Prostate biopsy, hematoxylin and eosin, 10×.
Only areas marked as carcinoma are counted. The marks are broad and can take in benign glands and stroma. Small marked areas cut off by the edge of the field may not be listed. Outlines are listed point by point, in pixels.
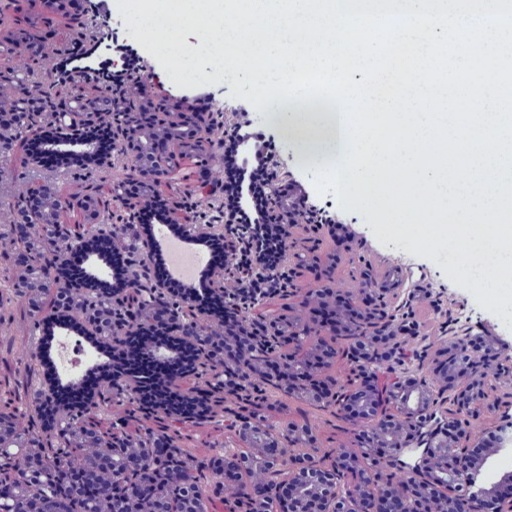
Prostatic adenocarcinoma, Gleason pattern 4 in about 20% and pattern 5 in about 10% of the tissue.
Cribriform pattern: absent.
Pattern 4:
(0, 406) (0, 511) (94, 511) (93, 484) (110, 467) (110, 448) (97, 422) (76, 415) (40, 423)
(511, 359) (481, 333) (457, 336) (386, 398) (289, 511) (511, 511) (511, 467) (484, 478) (489, 461) (511, 451)
Pattern 5:
(110, 511) (206, 511) (200, 493) (204, 491) (215, 500) (225, 498) (228, 494) (224, 485) (230, 483) (234, 488) (233, 492) (239, 496) (264, 499) (284, 488) (282, 481) (270, 477) (275, 469) (308, 467) (319, 460) (320, 456) (314, 452) (304, 452) (286, 461) (262, 459) (258, 464) (259, 474) (256, 469) (248, 466) (255, 459) (251, 450) (239, 448) (235, 451) (235, 459) (210, 457) (210, 469) (202, 479) (195, 472) (196, 462) (186, 446) (177, 437) (166, 433) (154, 451) (147, 443) (137, 443) (129, 449) (124, 462) (131, 474) (115, 482) (109, 498)
(340, 284) (317, 287) (305, 298) (305, 308) (323, 329) (322, 335) (308, 350) (281, 356) (255, 355) (245, 361) (246, 369) (280, 394) (322, 412) (328, 412) (345, 393) (342, 387) (323, 383) (320, 379) (336, 361) (352, 369) (373, 371) (393, 369) (404, 359) (402, 347) (382, 353) (364, 343) (365, 338) (380, 328) (393, 312) (387, 308) (378, 311) (364, 309) (353, 291)